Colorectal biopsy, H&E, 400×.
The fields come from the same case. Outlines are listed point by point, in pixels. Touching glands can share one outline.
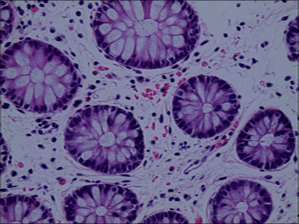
Glands in the picture above:
(0, 0) (0, 42) (7, 38) (13, 19) (10, 7)
(13, 44) (0, 55) (0, 93) (16, 106) (36, 112) (51, 112) (72, 98) (80, 85) (66, 56) (38, 40)
(0, 198) (0, 223) (51, 223) (52, 221) (49, 209) (41, 206) (35, 195) (29, 197) (15, 195)
(75, 115) (65, 132) (65, 148) (76, 154) (82, 164) (107, 173) (114, 169) (129, 171) (143, 158) (142, 134) (129, 112) (97, 105)
(65, 205) (70, 223) (131, 223) (137, 209) (135, 195) (130, 190) (109, 184) (82, 186)
(94, 19) (98, 44) (118, 62) (134, 67) (172, 64) (199, 36) (197, 18) (185, 0) (106, 0)
(179, 214) (173, 211) (168, 211) (154, 214) (139, 223) (187, 223)
(199, 75) (179, 87) (173, 100) (173, 115) (178, 126) (191, 136) (208, 137) (229, 125) (238, 105) (227, 83) (217, 77)
(213, 199) (213, 223) (264, 223) (271, 211) (267, 192) (258, 183) (238, 180) (222, 186)
(279, 110) (267, 109) (247, 122) (237, 142) (241, 159) (249, 160) (260, 168) (274, 168) (288, 160) (294, 148) (290, 122)
(298, 16) (295, 24) (289, 28) (287, 33) (287, 41) (290, 48) (288, 57) (291, 60) (298, 60)
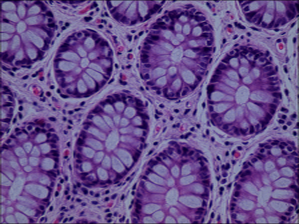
Glands in the picture above:
(0, 0) (0, 60) (29, 67) (41, 58) (56, 29) (52, 14) (42, 0)
(0, 81) (0, 135) (1, 135) (8, 128) (14, 107) (14, 100) (11, 92)
(40, 119) (16, 128) (0, 145) (0, 223) (34, 223) (48, 205) (58, 174) (58, 141)
(90, 31) (79, 31) (70, 35) (54, 57) (57, 81) (77, 97) (88, 96) (98, 90) (111, 72) (112, 51) (108, 43) (100, 35)
(139, 99) (112, 94) (87, 115) (76, 142) (76, 166) (86, 186) (115, 183) (139, 156) (148, 130)
(107, 6) (116, 20) (133, 24) (158, 12) (165, 0) (107, 0)
(201, 151) (170, 141) (148, 161) (135, 190) (132, 223) (202, 223) (209, 173)
(192, 8) (166, 11) (150, 26) (142, 47) (141, 76) (167, 98) (189, 94) (210, 61) (212, 28)
(267, 52) (242, 46) (216, 67) (207, 86) (210, 120) (230, 134) (264, 129) (280, 98) (274, 84) (277, 69)
(293, 142) (269, 140) (259, 144) (253, 159) (243, 163) (230, 200) (232, 223) (287, 222) (298, 203) (298, 148)
(239, 0) (246, 18) (262, 27) (274, 28) (298, 14) (298, 0)
Findings: bland colorectal crypts without dysplasia.